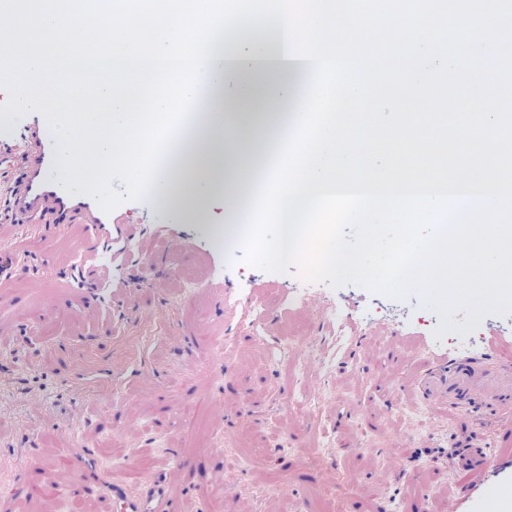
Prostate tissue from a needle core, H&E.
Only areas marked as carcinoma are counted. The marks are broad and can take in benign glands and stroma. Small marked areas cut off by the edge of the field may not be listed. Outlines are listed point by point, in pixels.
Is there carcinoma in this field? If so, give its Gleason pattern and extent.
No carcinoma. Benign prostate.